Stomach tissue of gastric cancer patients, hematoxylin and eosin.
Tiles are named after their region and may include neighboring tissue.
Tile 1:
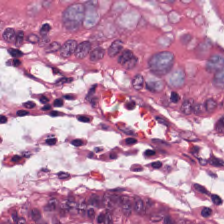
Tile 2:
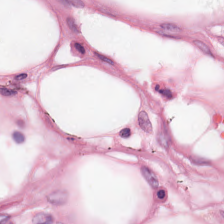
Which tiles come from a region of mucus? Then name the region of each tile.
None of them.
Tile 1: normal mucosa.
Tile 2: adipose tissue.